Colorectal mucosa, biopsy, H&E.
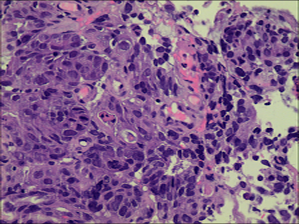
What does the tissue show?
Colorectal adenocarcinoma.